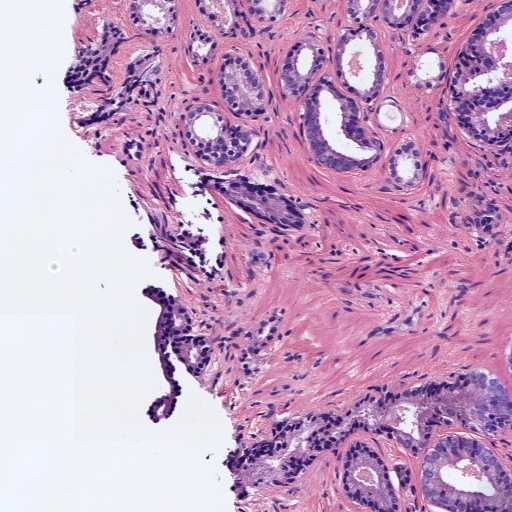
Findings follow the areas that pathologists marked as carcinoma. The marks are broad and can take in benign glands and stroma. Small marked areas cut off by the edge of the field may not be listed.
Prostate tissue from a needle core, H&E.
Diagnosis: adenocarcinoma
Gleason pattern 3: about 25% of the tissue